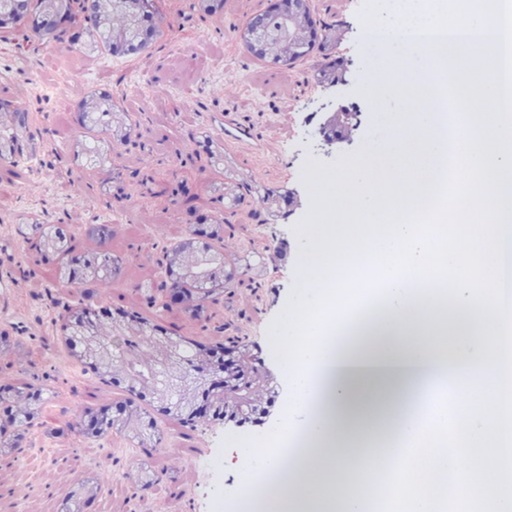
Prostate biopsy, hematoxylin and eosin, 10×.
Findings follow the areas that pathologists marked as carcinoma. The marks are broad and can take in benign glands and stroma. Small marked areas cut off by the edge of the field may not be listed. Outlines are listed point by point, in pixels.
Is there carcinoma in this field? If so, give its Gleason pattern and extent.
Yes: adenocarcinoma, Gleason pattern 4.
Pattern 4 in about 50% of the tissue.
Cribriform pattern: absent.
Pattern 4:
99,85 85,93 72,135 41,130 23,105 0,99 0,164 14,167 28,161 63,161 81,174 99,177 102,195 122,205 179,207 186,214 188,233 164,251 137,290 128,291 112,219 90,222 92,253 81,247 77,232 50,224 38,211 21,211 15,221 31,253 56,262 56,282 84,291 78,303 67,306 59,328 66,359 75,372 73,381 36,342 0,328 0,465 17,454 38,429 55,446 78,435 91,440 81,476 64,495 58,511 97,511 102,505 105,486 98,459 100,444 108,434 131,451 128,488 146,494 159,486 150,454 160,442 161,419 173,424 258,425 274,414 279,386 255,350 247,345 206,348 185,332 185,326 193,324 192,313 203,307 197,299 214,298 239,281 264,282 284,269 287,235 270,254 235,267 226,255 231,236 227,218 238,209 244,193 274,226 291,219 299,199 292,189 248,174 227,150 196,131 197,152 217,177 210,182 210,199 189,186 158,181 137,166 115,163 109,154 133,146 138,129 121,100
0,0 0,31 18,24 30,9 29,27 39,40 53,37 75,18 64,48 89,66 137,61 158,46 164,33 158,0
238,30 244,52 272,70 305,66 319,88 327,91 342,85 350,75 348,54 334,48 342,21 334,16 312,17 303,0 263,0